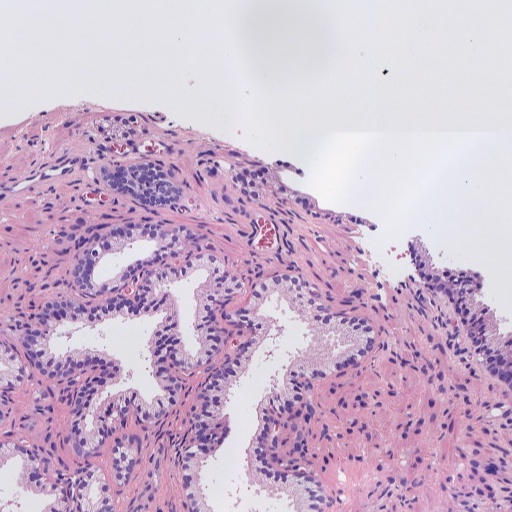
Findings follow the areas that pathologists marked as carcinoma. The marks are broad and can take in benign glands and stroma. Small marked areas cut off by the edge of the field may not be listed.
H&E section of a prostate core biopsy.
No carcinoma. Benign prostate.